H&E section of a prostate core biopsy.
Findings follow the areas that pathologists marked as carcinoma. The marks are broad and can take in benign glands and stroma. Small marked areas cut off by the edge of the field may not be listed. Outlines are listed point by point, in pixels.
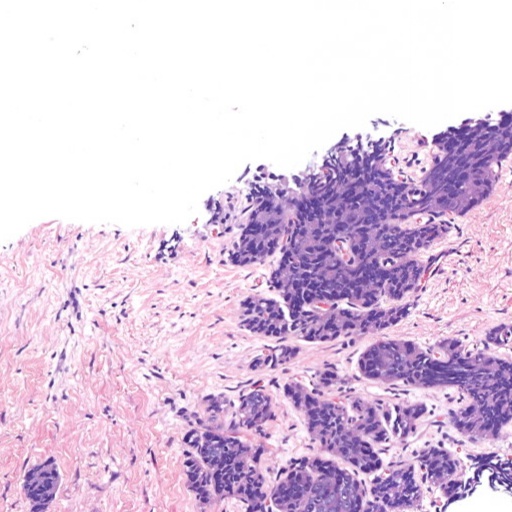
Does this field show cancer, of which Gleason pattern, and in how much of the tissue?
Yes: prostatic adenocarcinoma, Gleason pattern 5.
Pattern 5 in about 45% of the tissue.
Pattern 5:
(55, 457) (28, 468) (20, 479) (21, 487) (26, 494) (25, 511) (47, 511) (61, 490) (62, 472)
(511, 324) (487, 331) (482, 342) (466, 346) (454, 338) (437, 340) (437, 350) (448, 358) (442, 365) (414, 341) (400, 337) (369, 343) (353, 359) (356, 373) (374, 385) (455, 387) (467, 396) (466, 404) (458, 409) (396, 397) (333, 401) (328, 394) (341, 373) (332, 362) (319, 365) (322, 384) (314, 396) (291, 380) (279, 381) (278, 396) (316, 441) (305, 454) (282, 458) (279, 481) (269, 493) (261, 487) (259, 474) (269, 431) (278, 423) (271, 391) (253, 389) (241, 401) (225, 391) (206, 393) (198, 405) (178, 408) (169, 416) (170, 421) (187, 428) (179, 435) (185, 450) (179, 455) (181, 492) (200, 511) (208, 505) (211, 511) (227, 511) (221, 505) (226, 496) (243, 501) (246, 511) (419, 511) (426, 489) (435, 490) (444, 500) (452, 499) (460, 486) (462, 463) (440, 444) (442, 434) (454, 433) (474, 446) (490, 445) (511, 425) (504, 429) (511, 392)
(511, 118) (451, 145) (413, 187) (383, 150) (333, 164) (308, 189) (260, 182) (223, 266) (229, 273) (262, 272) (278, 254) (279, 261) (264, 280) (266, 293) (235, 301) (235, 329) (254, 341) (292, 337) (322, 345) (374, 339) (406, 324) (418, 304) (409, 294) (426, 269) (399, 262) (431, 255) (451, 234) (451, 220) (468, 223) (486, 209) (511, 158)